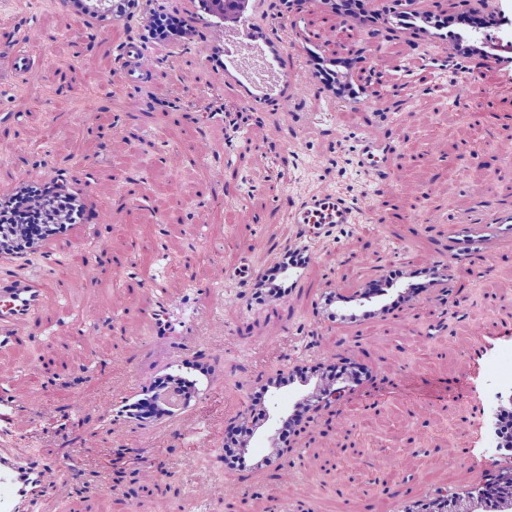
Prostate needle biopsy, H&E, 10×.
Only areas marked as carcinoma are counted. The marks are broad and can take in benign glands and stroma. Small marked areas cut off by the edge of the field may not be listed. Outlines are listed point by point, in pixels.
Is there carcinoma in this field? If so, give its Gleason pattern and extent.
No carcinoma. Benign prostate.